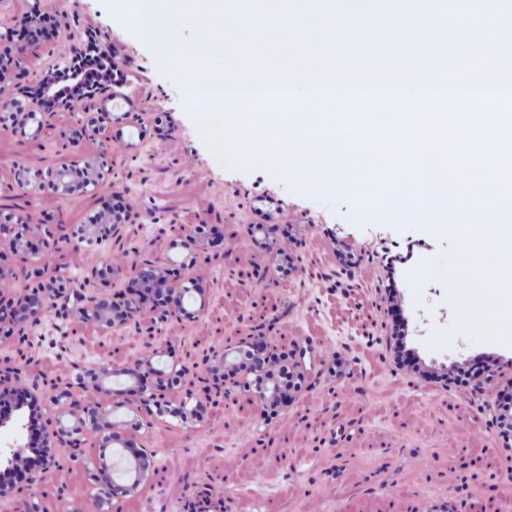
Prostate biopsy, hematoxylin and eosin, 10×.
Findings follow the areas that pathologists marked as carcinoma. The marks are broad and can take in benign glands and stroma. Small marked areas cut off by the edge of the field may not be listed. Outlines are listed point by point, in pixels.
Adenocarcinoma of the prostate, Gleason pattern 4 in about 15% and pattern 3 in under 5% of the tissue.
Cribriform pattern: absent.
Pattern 4:
118,155 80,150 0,164 0,349 44,330 139,329 167,305 176,288 152,270 137,274 133,283 132,266 118,245 59,266 18,210 24,203 105,191 126,163
303,354 291,342 267,350 245,337 230,337 218,343 213,366 195,390 188,395 148,391 144,397 145,406 154,420 169,430 195,431 185,428 205,424 215,416 206,401 209,393 221,383 230,383 260,411 284,417 294,411 308,388
Pattern 3:
114,364 95,372 92,386 96,395 85,408 69,402 56,405 50,420 58,435 93,447 104,479 117,493 126,496 121,498 131,498 151,482 154,473 150,457 132,437 144,429 146,423 136,408 137,396 149,383 147,376 135,367